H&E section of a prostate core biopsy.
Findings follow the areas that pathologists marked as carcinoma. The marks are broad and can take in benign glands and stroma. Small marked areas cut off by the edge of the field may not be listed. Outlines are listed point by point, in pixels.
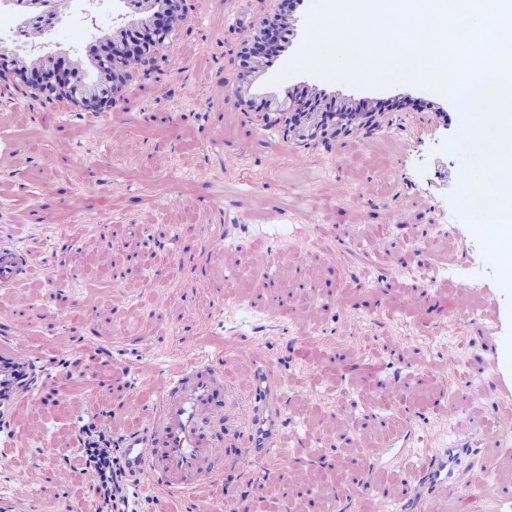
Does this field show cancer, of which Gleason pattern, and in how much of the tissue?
Benign prostatic tissue; no carcinoma.